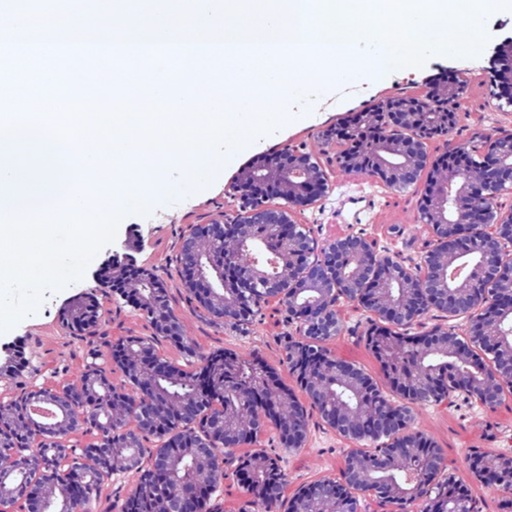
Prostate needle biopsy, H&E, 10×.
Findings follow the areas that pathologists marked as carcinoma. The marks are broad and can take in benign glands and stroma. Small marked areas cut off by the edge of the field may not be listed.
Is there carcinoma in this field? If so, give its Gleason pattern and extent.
Yes: prostatic adenocarcinoma, Gleason pattern 3.
Pattern 3 in nearly all of the tissue.